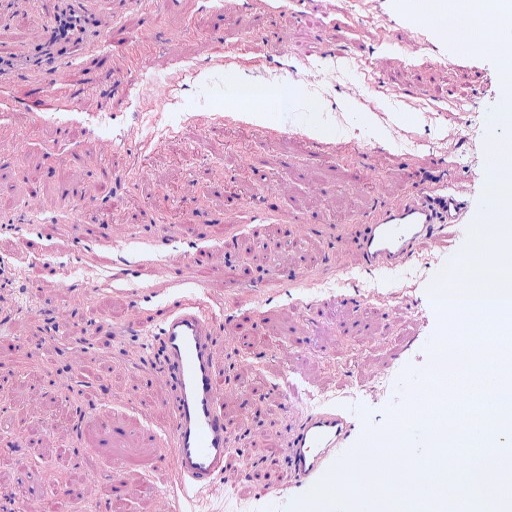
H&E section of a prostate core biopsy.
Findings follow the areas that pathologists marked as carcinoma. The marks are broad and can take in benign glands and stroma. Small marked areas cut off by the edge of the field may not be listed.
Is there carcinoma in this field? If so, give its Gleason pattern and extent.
Benign prostatic tissue; no carcinoma.